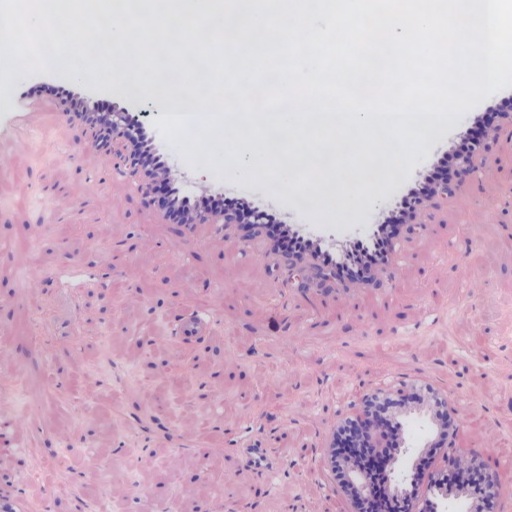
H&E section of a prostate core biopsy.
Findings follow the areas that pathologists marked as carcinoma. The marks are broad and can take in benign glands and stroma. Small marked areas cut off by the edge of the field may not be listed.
Benign prostatic tissue; no carcinoma.